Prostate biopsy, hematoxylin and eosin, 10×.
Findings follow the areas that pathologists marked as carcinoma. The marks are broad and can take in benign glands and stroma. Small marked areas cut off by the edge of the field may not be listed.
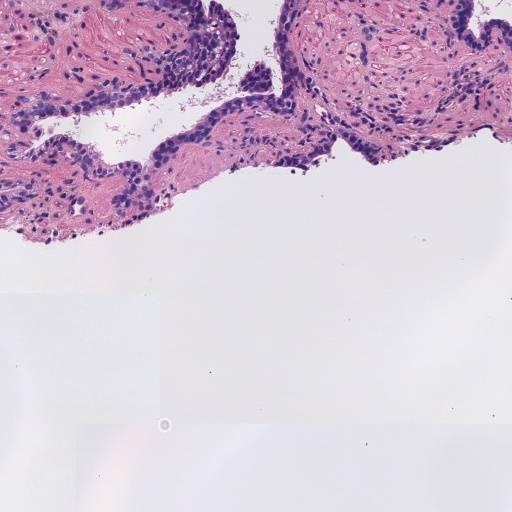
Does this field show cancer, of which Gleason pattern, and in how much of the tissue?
Benign prostatic tissue; no carcinoma.